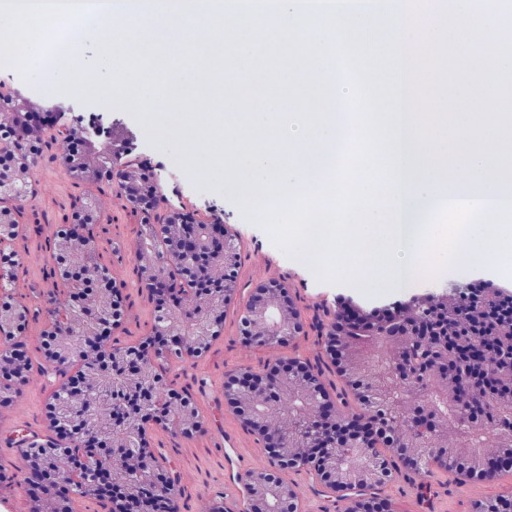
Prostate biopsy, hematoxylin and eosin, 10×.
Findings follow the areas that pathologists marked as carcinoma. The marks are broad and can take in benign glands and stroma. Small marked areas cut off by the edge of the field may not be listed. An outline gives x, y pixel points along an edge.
Adenocarcinoma of the prostate, Gleason pattern 4 in nearly all of the tissue.
There is a cribriform component.
Pattern 4:
0,88 0,497 18,511 470,509 353,447 298,336 298,289 238,233
475,285 376,316 336,300 324,341 327,366 408,474 422,478 431,464 466,482 510,472 511,293